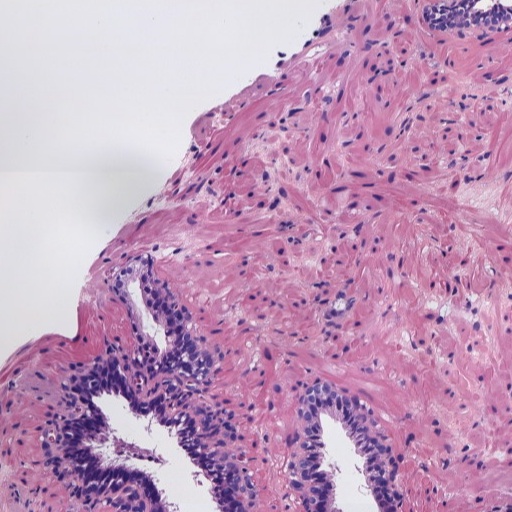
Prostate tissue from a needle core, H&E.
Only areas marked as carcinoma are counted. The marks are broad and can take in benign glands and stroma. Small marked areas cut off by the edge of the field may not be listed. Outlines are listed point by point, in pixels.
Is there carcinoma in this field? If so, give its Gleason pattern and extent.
No carcinoma. Benign prostate.